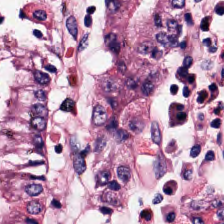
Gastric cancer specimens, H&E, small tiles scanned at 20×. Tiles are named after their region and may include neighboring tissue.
Tumor epithelium.
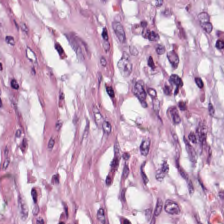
Stroma.
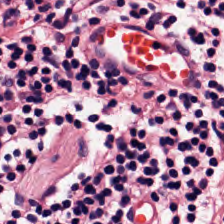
Lymphocyte aggregate.
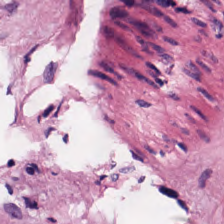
Muscle.